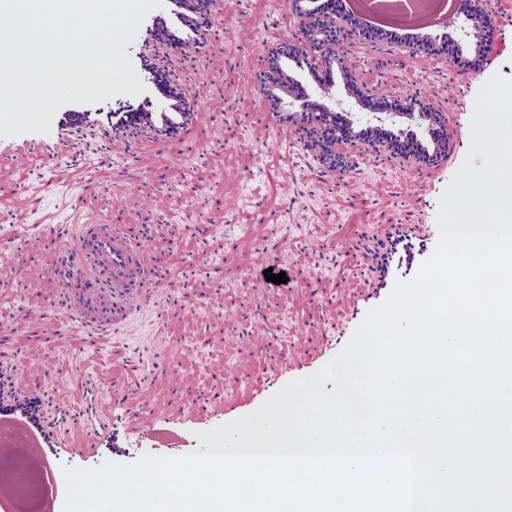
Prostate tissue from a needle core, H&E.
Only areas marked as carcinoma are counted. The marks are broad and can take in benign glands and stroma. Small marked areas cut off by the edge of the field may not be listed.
No carcinoma. Benign prostate.